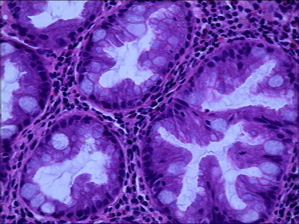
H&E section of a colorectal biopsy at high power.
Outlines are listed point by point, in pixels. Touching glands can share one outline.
Epithelium:
(0, 34) (0, 181) (4, 183) (12, 140) (40, 113) (51, 82) (29, 47)
(7, 0) (15, 18) (12, 26) (19, 34) (26, 35) (52, 50) (75, 41) (99, 12) (102, 0)
(73, 115) (43, 132) (24, 165) (20, 196) (39, 214) (80, 220) (118, 192) (124, 161) (117, 140) (103, 124)
(188, 3) (130, 0) (98, 25) (77, 67) (86, 97) (100, 107) (124, 109) (156, 91) (192, 33)
(264, 43) (230, 42) (209, 54) (147, 125) (144, 179) (171, 223) (262, 223) (271, 214) (298, 131) (298, 64)
This is a serrated adenoma.